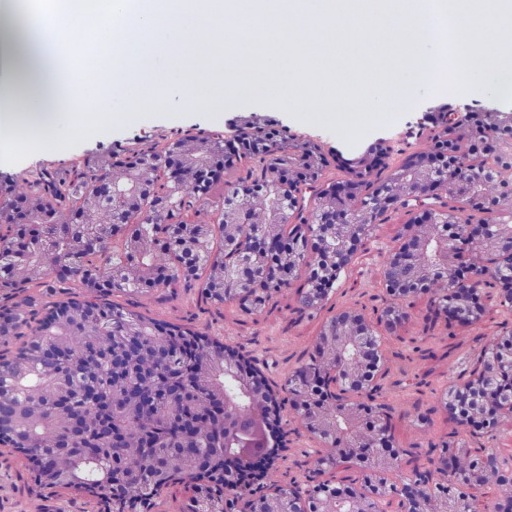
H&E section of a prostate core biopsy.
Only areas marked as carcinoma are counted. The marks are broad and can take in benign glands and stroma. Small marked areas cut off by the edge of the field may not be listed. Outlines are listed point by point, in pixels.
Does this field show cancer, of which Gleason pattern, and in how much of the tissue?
Yes: adenocarcinoma, Gleason pattern 4.
Pattern 4 in about 75% of the tissue.
There is a cribriform component.
Pattern 4:
511,160 494,156 470,112 441,129 442,156 410,154 375,181 348,185 325,156 298,149 298,137 241,116 232,139 204,131 143,156 92,154 88,165 103,176 71,204 35,204 20,172 0,174 0,446 96,511 138,511 193,485 184,511 511,511 511,474 489,443 470,447 461,480 414,480 399,460 395,420 375,394 387,366 373,334 407,329 394,306 338,310 288,367 284,390 315,447 253,489 281,456 260,376 198,326 107,300 170,301 209,262 202,308 252,320 307,272 284,318 292,337 368,231 422,206 427,215 386,264 384,290 428,293 435,320 464,329 479,318 466,267 511,254
511,324 477,353 462,376 444,389 445,413 472,435 511,431